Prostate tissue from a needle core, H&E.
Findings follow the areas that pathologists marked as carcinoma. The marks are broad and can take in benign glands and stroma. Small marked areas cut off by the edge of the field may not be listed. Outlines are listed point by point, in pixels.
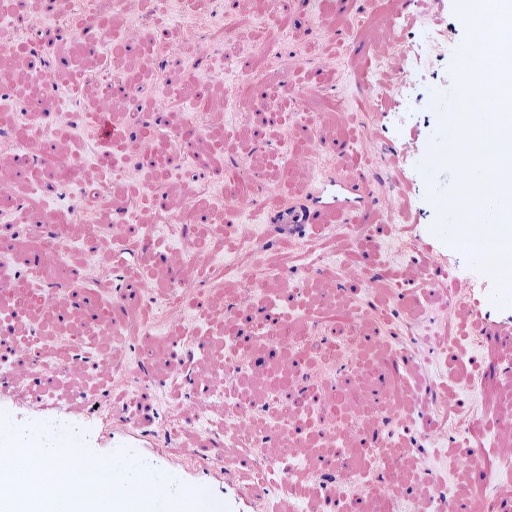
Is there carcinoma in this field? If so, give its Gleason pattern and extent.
Benign prostatic tissue; no carcinoma.